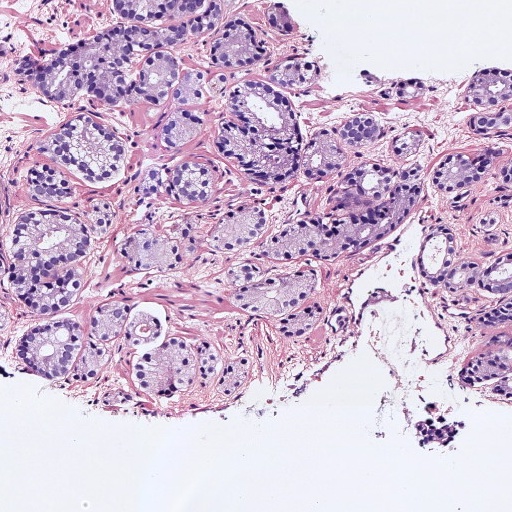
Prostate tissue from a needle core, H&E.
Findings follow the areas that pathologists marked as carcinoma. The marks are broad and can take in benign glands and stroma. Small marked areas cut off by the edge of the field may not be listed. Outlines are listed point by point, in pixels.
Adenocarcinoma of the prostate, Gleason pattern 3 in under 5% of the tissue.
Pattern 3:
494,64 466,79 451,103 448,119 465,141 511,152 511,65